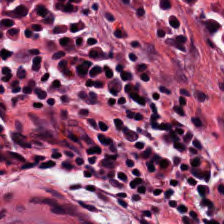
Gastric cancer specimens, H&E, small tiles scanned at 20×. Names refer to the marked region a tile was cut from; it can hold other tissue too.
Region of lymphocyte aggregate.
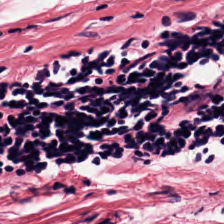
Region of lymphocyte aggregate.
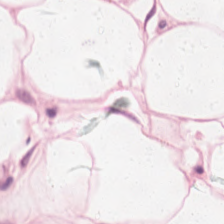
Region of adipose tissue.
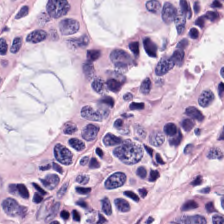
Region of tumor epithelium.